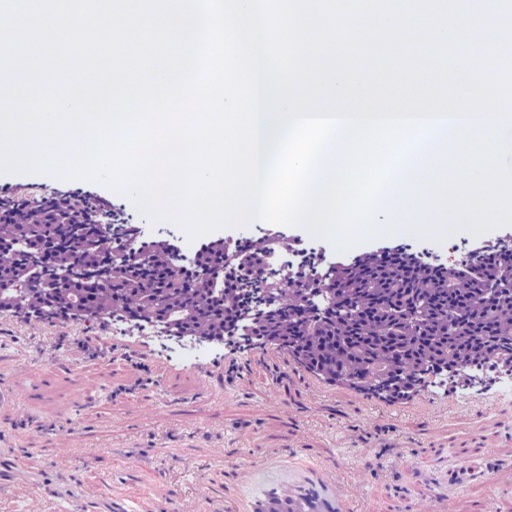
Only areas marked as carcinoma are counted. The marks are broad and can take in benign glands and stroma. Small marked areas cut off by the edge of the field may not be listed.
Prostate biopsy, hematoxylin and eosin, 10×.
Diagnosis: prostatic adenocarcinoma
Gleason pattern 4: about 50% of the tissue
There is a cribriform component.